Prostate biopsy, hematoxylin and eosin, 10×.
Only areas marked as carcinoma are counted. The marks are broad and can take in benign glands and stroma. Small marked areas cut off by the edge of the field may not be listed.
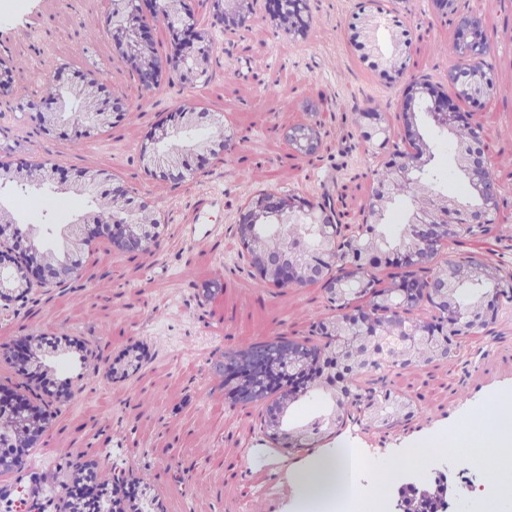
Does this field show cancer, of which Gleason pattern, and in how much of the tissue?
Yes: adenocarcinoma of the prostate, Gleason pattern 3.
Pattern 3 in about 85% of the tissue.